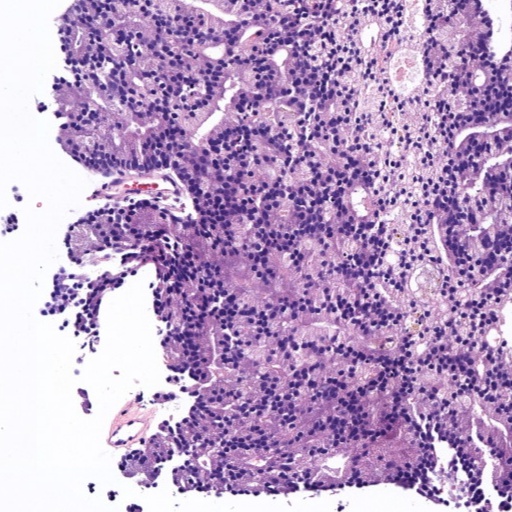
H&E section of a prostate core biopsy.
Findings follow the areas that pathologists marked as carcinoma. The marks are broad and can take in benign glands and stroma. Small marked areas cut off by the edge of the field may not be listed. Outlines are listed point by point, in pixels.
Adenocarcinoma of the prostate, Gleason pattern 4 in about 65% of the tissue.
There is a cribriform component.
Pattern 4:
76,2 79,140 179,173 202,204 179,271 214,369 187,481 286,493 412,478 430,446 408,249 432,204 436,1